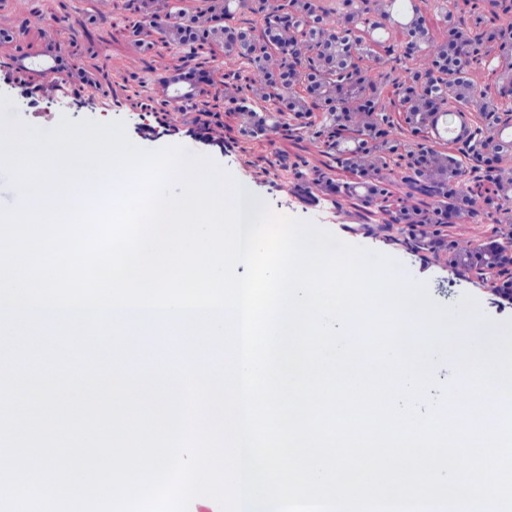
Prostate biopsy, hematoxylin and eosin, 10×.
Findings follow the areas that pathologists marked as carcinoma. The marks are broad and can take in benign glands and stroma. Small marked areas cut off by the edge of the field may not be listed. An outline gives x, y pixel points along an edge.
Adenocarcinoma of the prostate, Gleason pattern 4 in about 80% of the tissue.
Pattern 4:
(0, 0) (0, 53) (136, 122) (342, 149) (511, 268) (511, 0)